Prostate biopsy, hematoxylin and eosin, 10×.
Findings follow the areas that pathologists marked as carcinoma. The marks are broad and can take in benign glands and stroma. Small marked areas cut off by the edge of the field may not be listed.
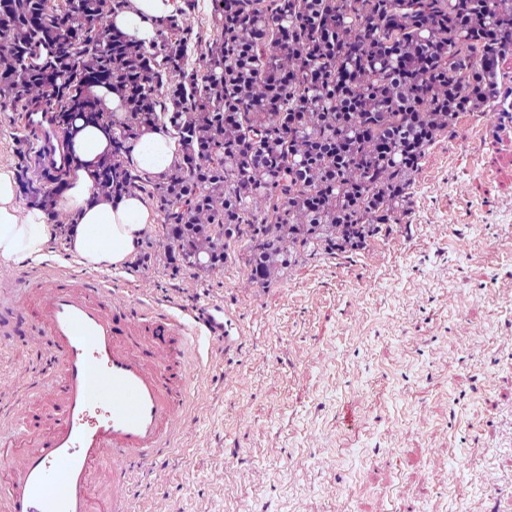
Adenocarcinoma of the prostate, Gleason pattern 5 in about 35% of the tissue.